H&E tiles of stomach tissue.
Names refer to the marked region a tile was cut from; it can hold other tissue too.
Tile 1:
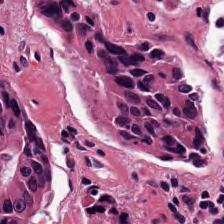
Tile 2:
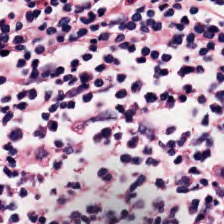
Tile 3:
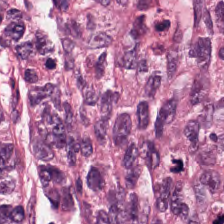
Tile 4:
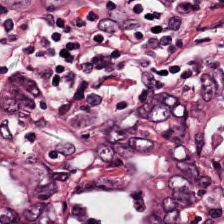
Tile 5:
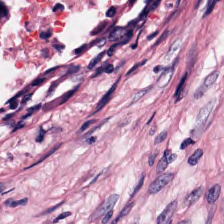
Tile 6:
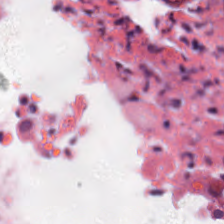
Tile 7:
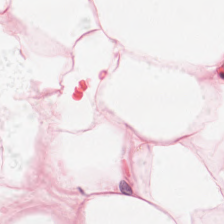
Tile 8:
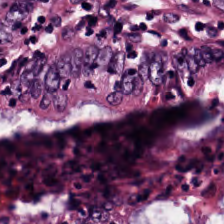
Tile 1: tumor epithelium.
Tile 2: lymphocyte aggregate.
Tile 3: tumor epithelium.
Tile 4: tumor epithelium.
Tile 5: stroma.
Tile 6: debris.
Tile 7: adipose tissue.
Tile 8: tumor epithelium.